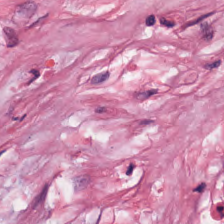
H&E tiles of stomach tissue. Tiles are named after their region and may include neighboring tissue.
Stroma.